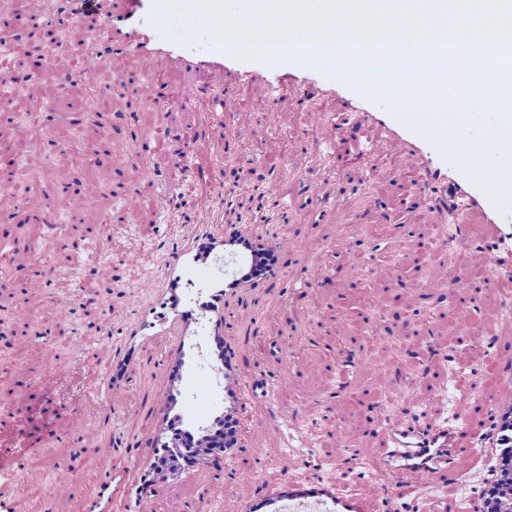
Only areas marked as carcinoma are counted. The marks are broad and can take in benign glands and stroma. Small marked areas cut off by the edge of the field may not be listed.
H&E section of a prostate core biopsy.
Benign prostatic tissue; no carcinoma.